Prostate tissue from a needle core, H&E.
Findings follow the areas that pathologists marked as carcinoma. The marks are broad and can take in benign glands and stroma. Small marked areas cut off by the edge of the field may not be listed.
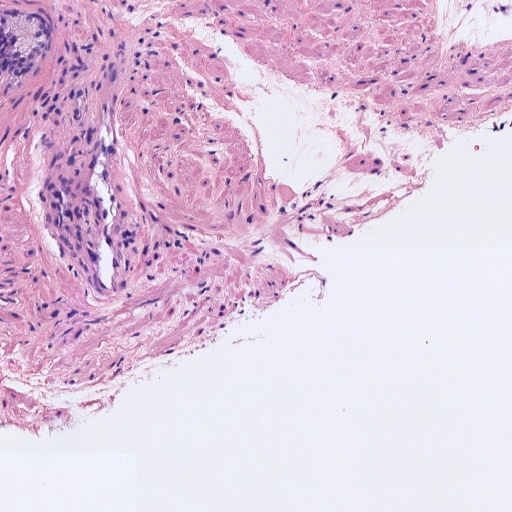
No carcinoma. Benign prostate.